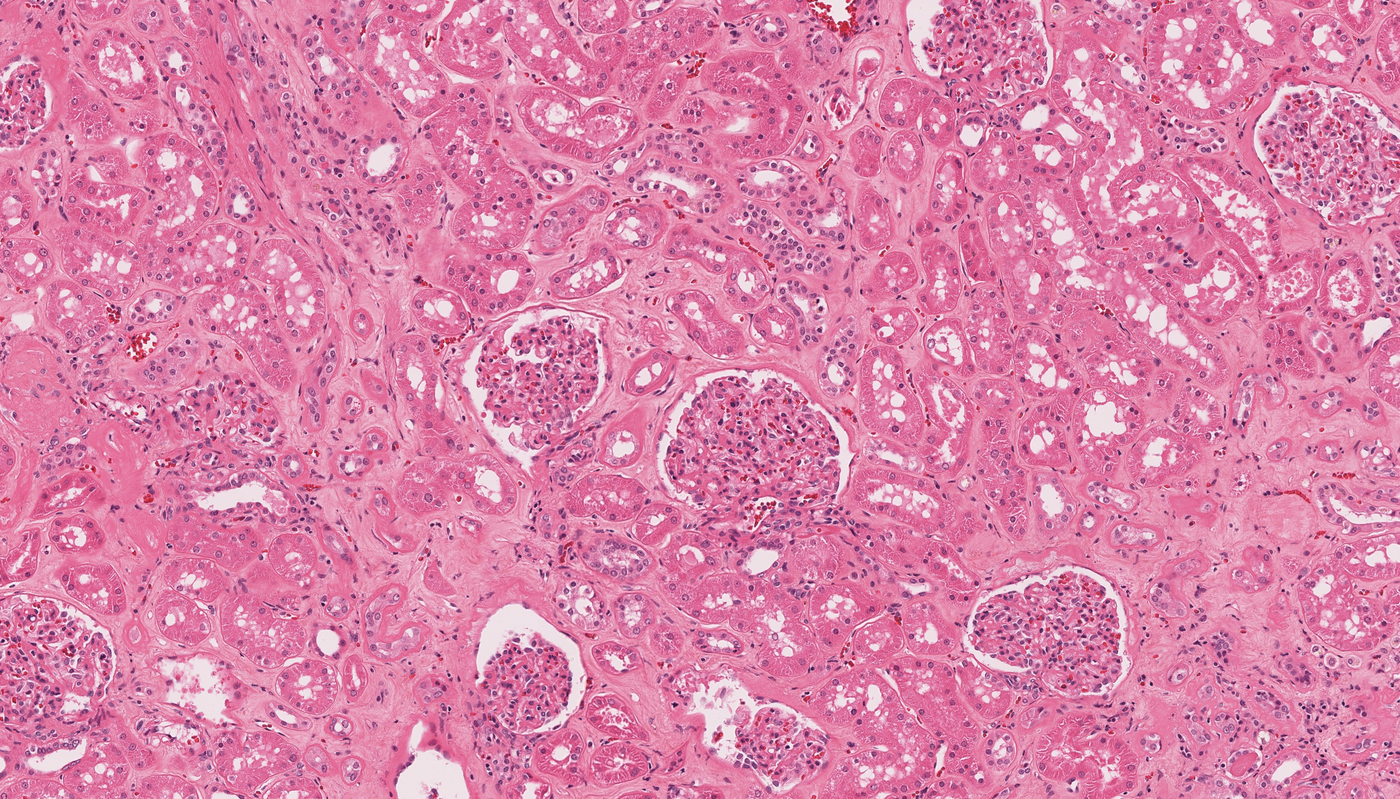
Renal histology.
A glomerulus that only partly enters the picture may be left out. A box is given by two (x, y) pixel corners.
Normal glomerulus: (0, 51)-(63, 156) (cut by the edge)
Normal glomerulus: (0, 588)-(119, 740) (cut by the edge)
Normal glomerulus: (458, 307)-(604, 444)
Normal glomerulus: (467, 604)-(591, 741)
Normal glomerulus: (649, 367)-(858, 534)
Normal glomerulus: (662, 662)-(838, 796)
Normal glomerulus: (902, 0)-(1059, 113) (cut by the edge)
Normal glomerulus: (953, 565)-(1132, 701)
Normal glomerulus: (1248, 76)-(1399, 225) (cut by the edge)
9 glomeruli, none sclerosed.